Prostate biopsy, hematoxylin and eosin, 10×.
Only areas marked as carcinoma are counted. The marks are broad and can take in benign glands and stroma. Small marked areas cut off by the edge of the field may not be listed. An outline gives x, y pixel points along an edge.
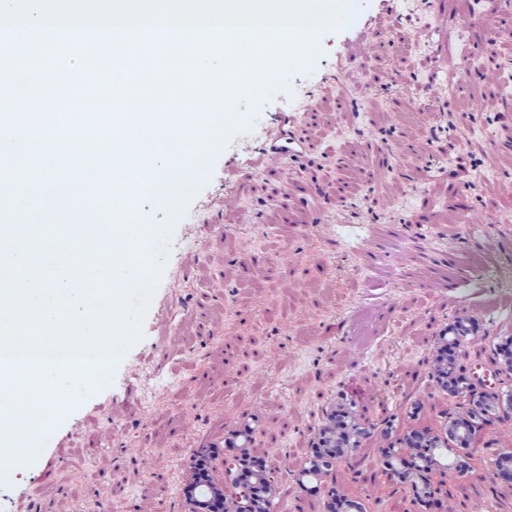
Diagnosis: prostatic adenocarcinoma
Gleason pattern 3: about 5% of the tissue
Gleason pattern 4: under 5% of the tissue
Pattern 3:
462,307 433,335 431,355 450,391 451,408 428,440 425,460 443,476 504,488 511,485 511,330 477,348 486,325
Pattern 4:
276,448 253,446 240,454 232,465 231,491 224,511 273,511 282,466